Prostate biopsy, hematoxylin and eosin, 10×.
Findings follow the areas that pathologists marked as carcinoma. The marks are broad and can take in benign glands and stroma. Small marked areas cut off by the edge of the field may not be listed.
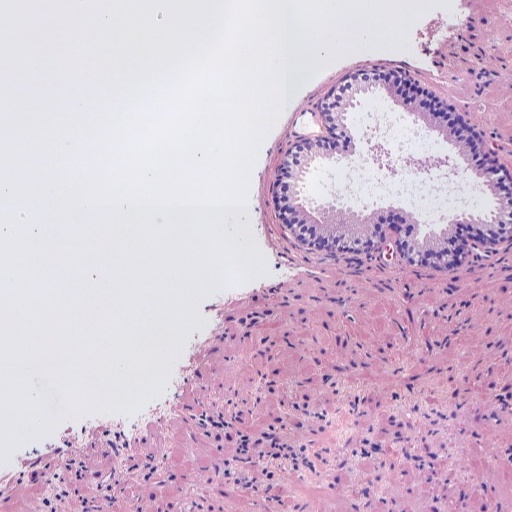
No carcinoma. Benign prostate.